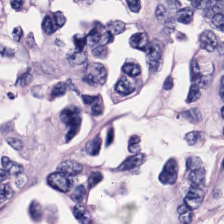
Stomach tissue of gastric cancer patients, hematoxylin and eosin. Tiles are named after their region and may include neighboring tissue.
Tumor epithelium.
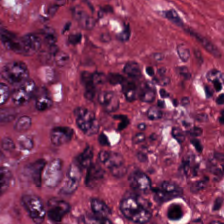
Tumor epithelium.
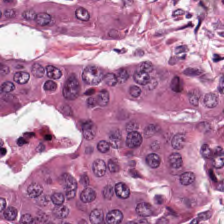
Tumor epithelium.
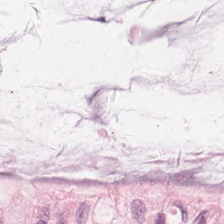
Mucus.